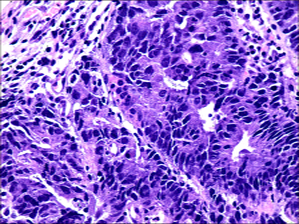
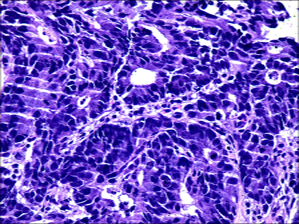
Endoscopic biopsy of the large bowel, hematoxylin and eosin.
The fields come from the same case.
Impression: colorectal adenocarcinoma.